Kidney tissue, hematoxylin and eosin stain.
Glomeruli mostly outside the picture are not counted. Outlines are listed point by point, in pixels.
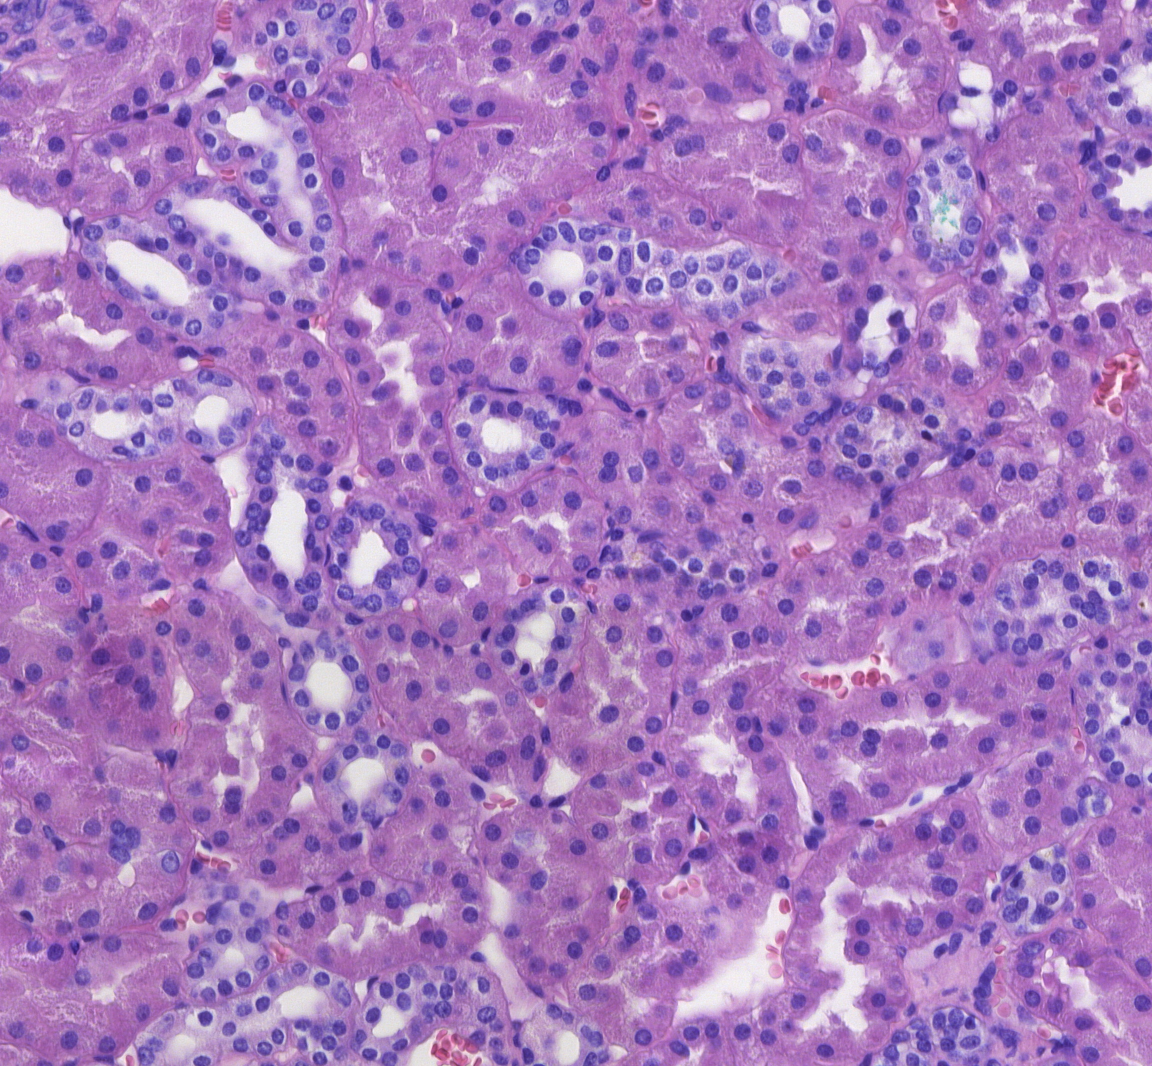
No glomeruli in this field.